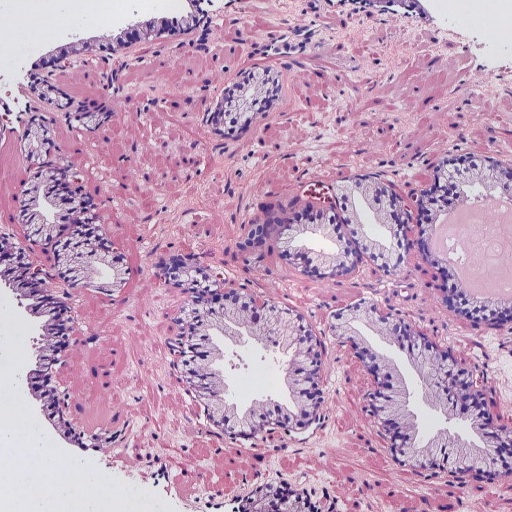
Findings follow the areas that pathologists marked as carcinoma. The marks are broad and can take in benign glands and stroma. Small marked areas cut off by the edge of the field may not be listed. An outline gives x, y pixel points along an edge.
Prostate tissue from a needle core, H&E.
No carcinoma. Benign prostate.